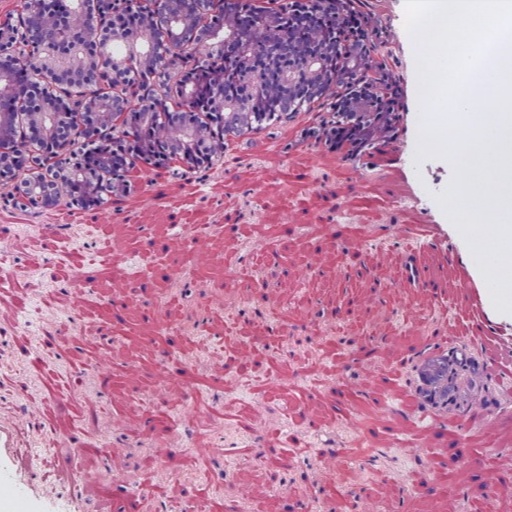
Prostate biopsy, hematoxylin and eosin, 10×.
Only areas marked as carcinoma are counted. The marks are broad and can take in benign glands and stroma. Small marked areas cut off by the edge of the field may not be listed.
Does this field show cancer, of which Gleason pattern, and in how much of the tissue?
Yes: adenocarcinoma, Gleason pattern 4.
Pattern 4 in about 35% of the tissue.